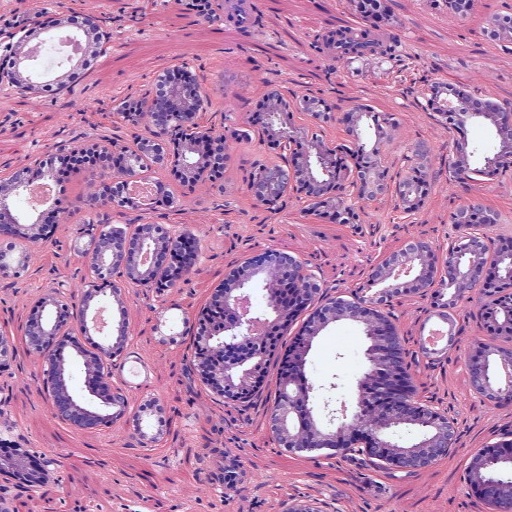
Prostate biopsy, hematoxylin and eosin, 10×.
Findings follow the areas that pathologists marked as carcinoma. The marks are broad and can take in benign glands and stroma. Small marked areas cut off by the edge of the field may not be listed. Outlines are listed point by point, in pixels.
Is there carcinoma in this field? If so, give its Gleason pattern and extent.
Yes: adenocarcinoma of the prostate, Gleason pattern 3.
Pattern 3 in about 50% of the tissue.
Pattern 3:
1,157 0,414 32,404 80,440 175,461 182,346 240,248 295,237 394,318 460,421 472,501 511,511 511,476 496,474 511,466 511,216 441,174 393,104 318,69 226,87 168,50